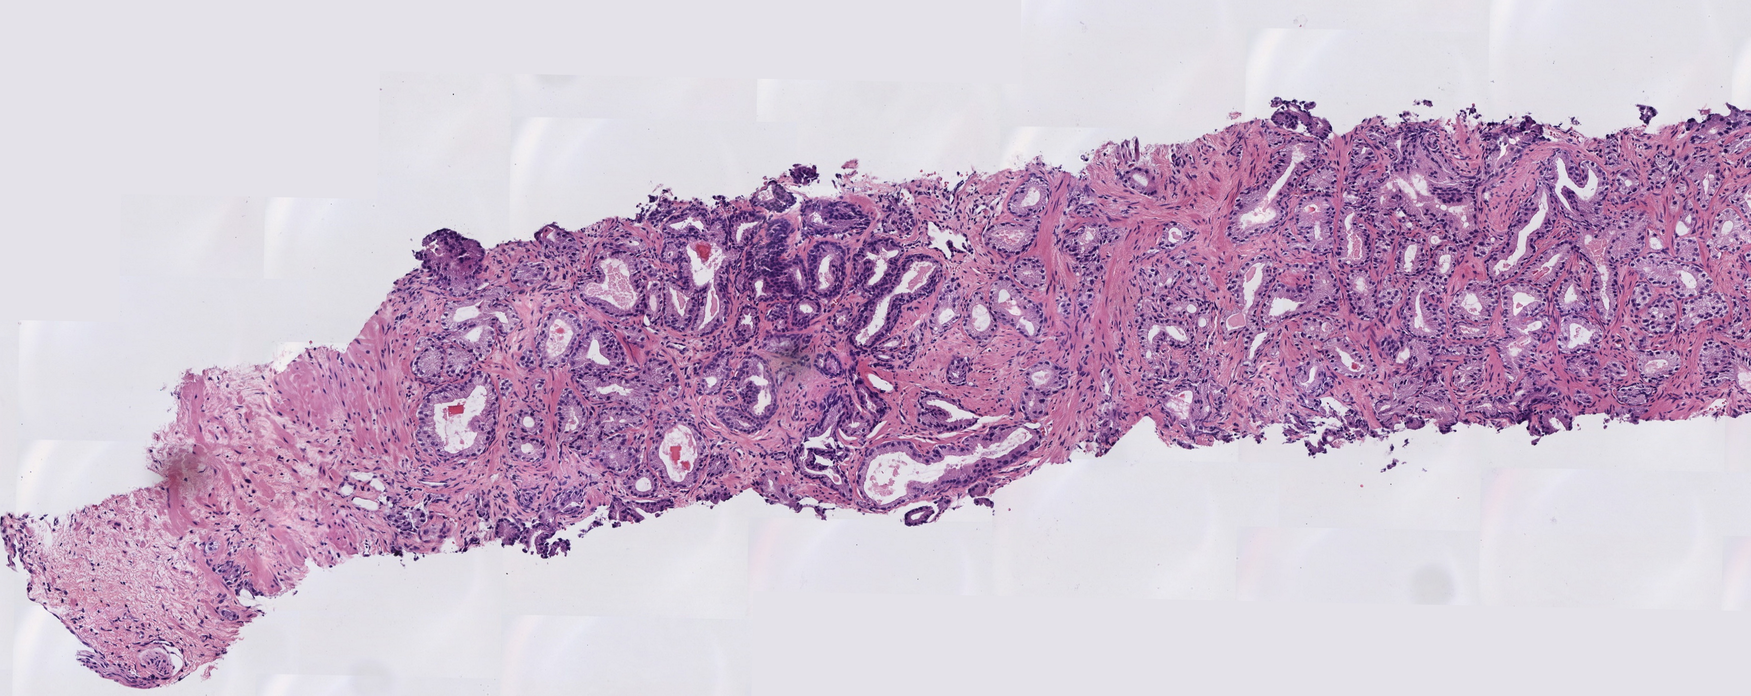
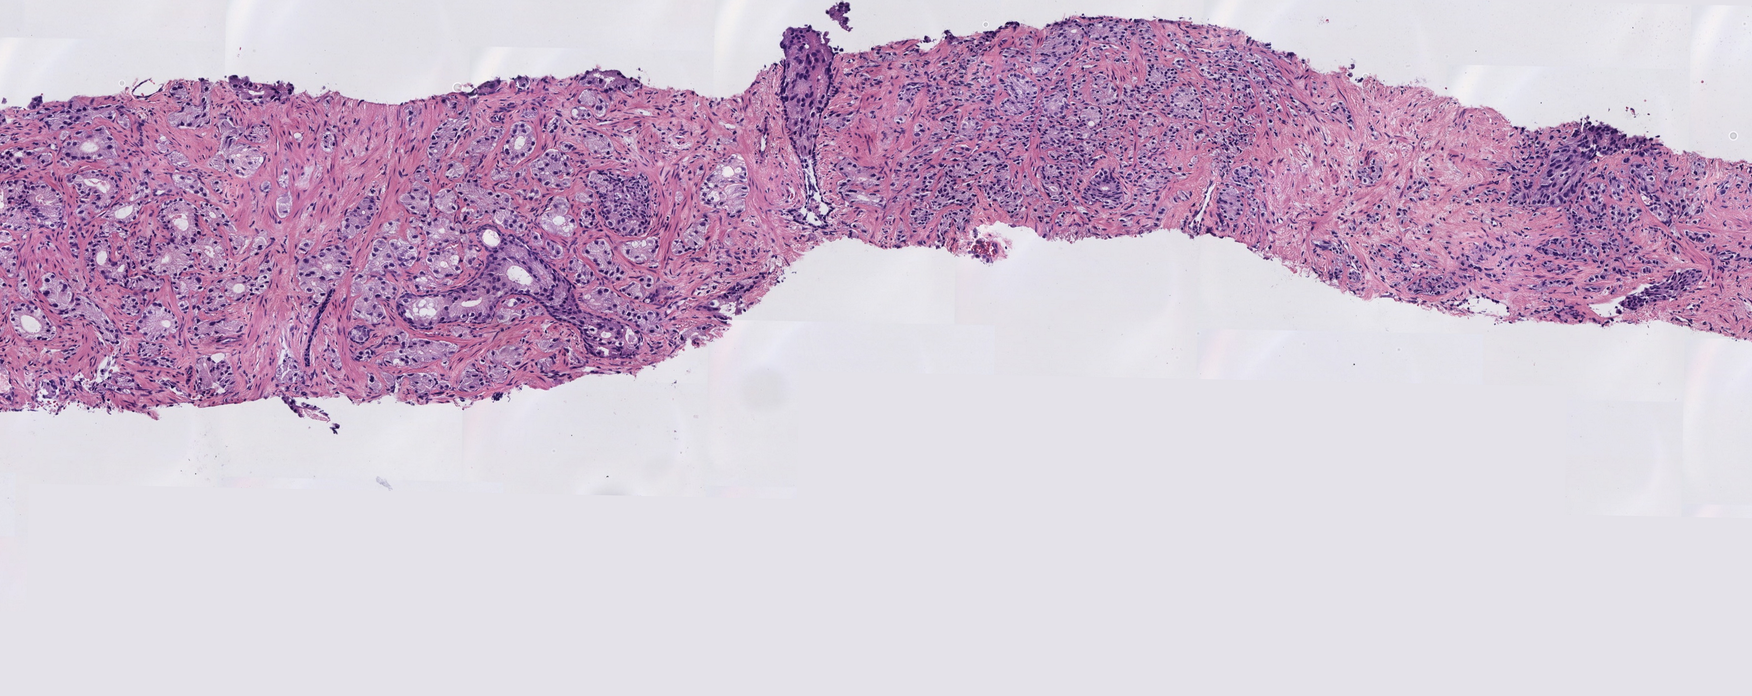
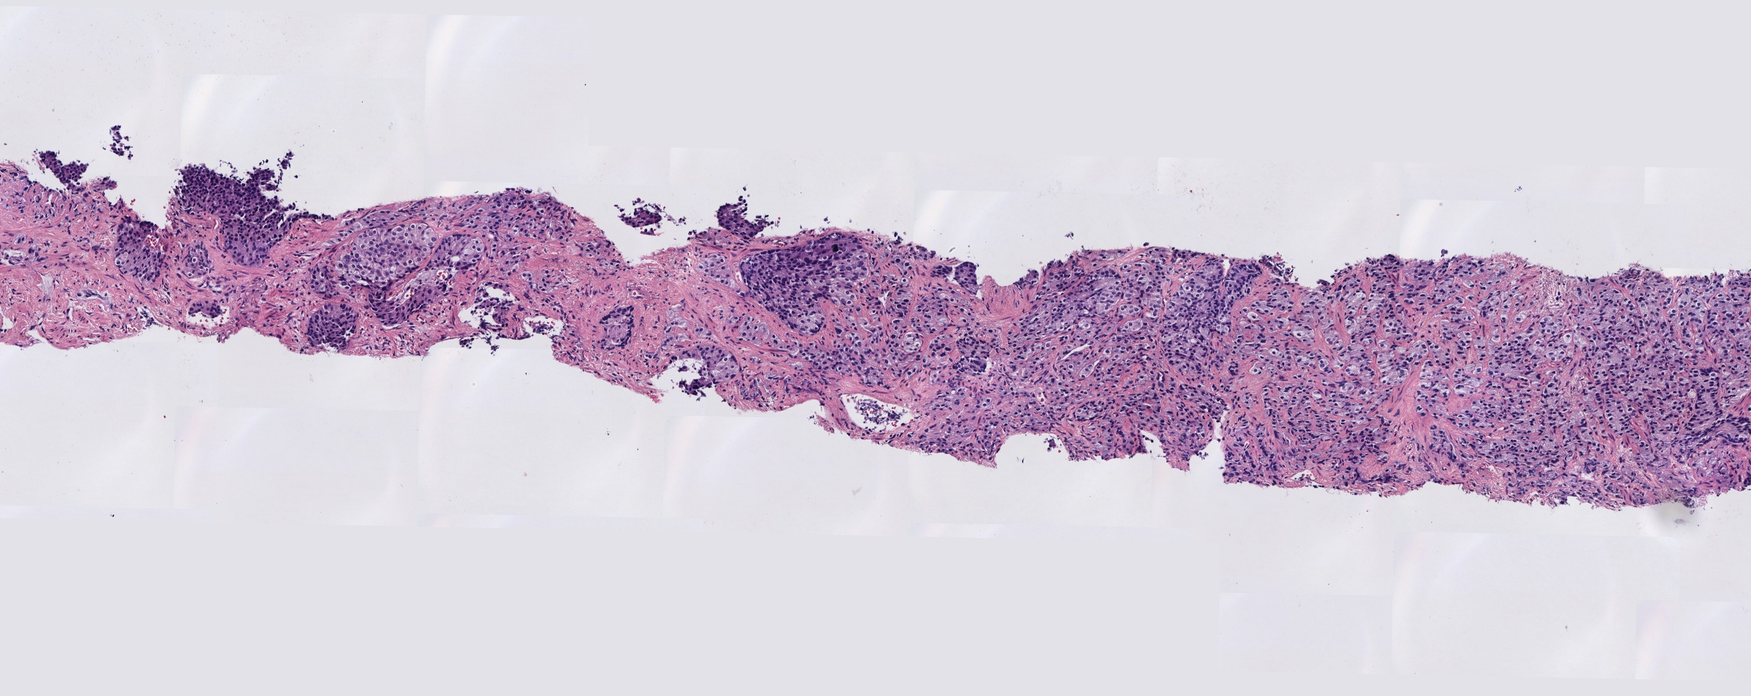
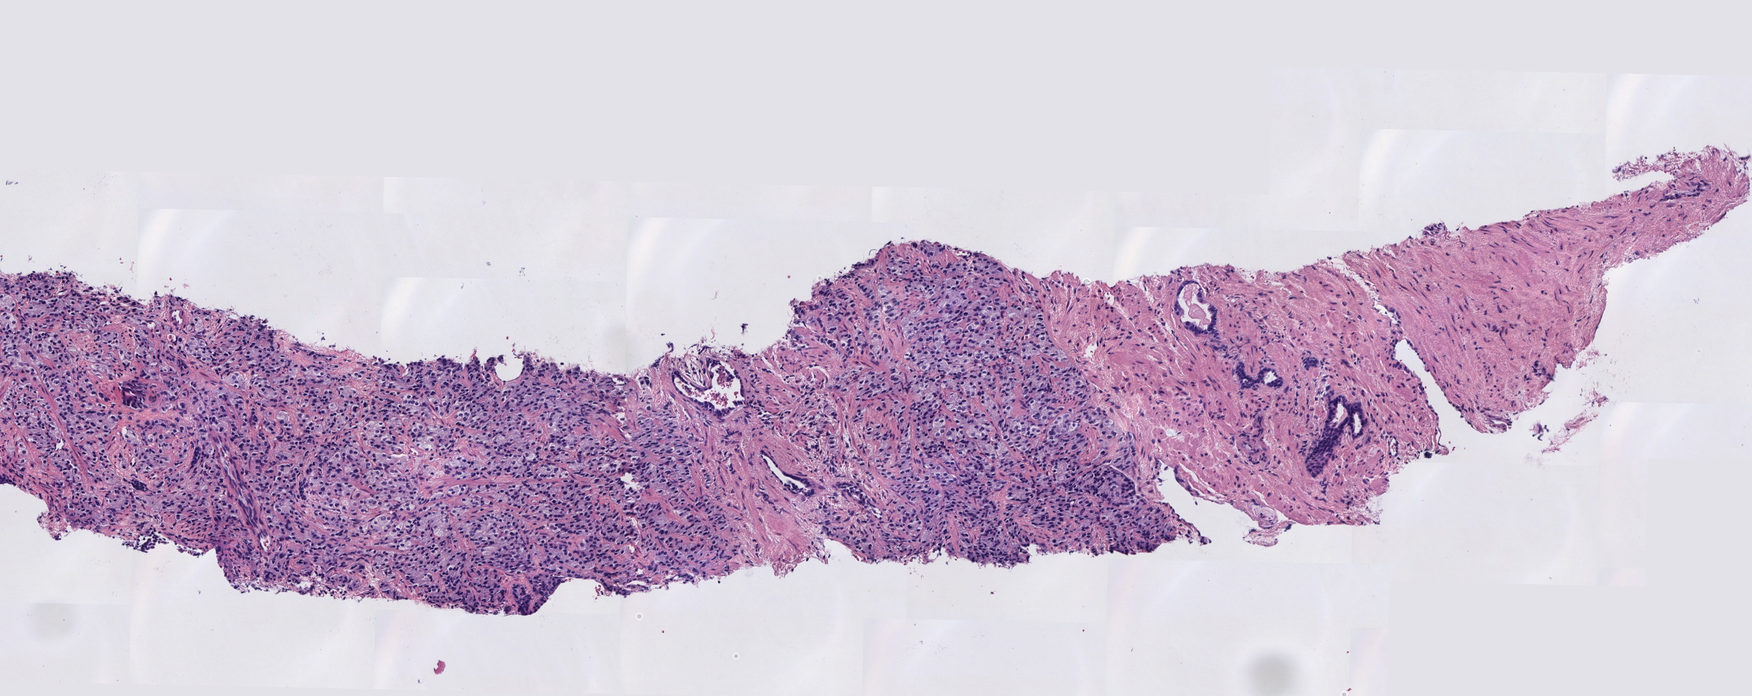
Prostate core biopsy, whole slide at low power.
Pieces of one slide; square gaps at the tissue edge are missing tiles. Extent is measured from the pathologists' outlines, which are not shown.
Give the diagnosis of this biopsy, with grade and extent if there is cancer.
Prostatic adenocarcinoma, Gleason score 5+4=9, grade group 5.
Carcinoma involves about 65% of the tissue.
Cribriform pattern 4 is present.